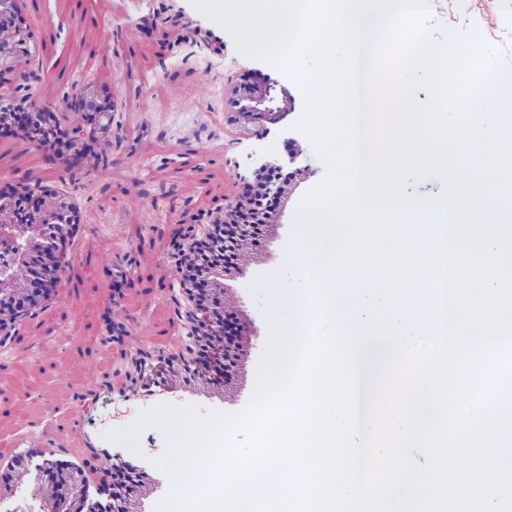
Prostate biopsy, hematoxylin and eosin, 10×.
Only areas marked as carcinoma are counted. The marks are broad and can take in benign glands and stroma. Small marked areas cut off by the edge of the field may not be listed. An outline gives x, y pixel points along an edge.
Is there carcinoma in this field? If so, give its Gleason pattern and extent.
Yes: prostatic adenocarcinoma, Gleason pattern 3.
Pattern 3 in about 20% of the tissue.
Pattern 3:
45,176 0,188 0,338 39,310 79,263 85,218
0,0 0,143 33,156 52,173 83,175 119,133 108,82 85,79 70,85 73,102 68,108 46,103 29,7 19,0